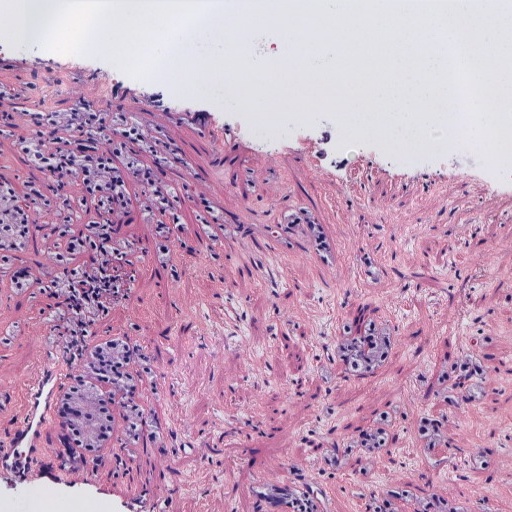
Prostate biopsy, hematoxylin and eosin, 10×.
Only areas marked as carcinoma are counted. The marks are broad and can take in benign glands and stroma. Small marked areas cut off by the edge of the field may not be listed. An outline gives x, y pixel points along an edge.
Diagnosis: prostatic adenocarcinoma
Gleason pattern 5: about 35% of the tissue
Pattern 5:
0,103 0,364 26,323 44,323 53,335 64,379 56,405 66,445 64,476 86,472 88,454 107,450 113,402 122,435 138,456 146,455 147,445 161,454 166,421 138,394 161,407 163,386 139,337 118,334 90,346 88,338 140,285 136,266 145,264 146,246 132,224 145,226 164,278 179,287 183,277 174,251 179,248 194,263 205,256 194,229 211,251 223,252 228,241 220,224 234,224 203,183 209,179 205,168
213,172 212,180 216,182 217,185 220,185 236,194 242,195 246,200 256,204 271,223 275,225 277,231 283,231 286,233 293,232 300,229 302,225 317,245 321,264 327,270 333,269 333,249 327,240 319,207
492,357 485,349 468,349 456,353 431,371 412,375 408,381 409,389 422,389 426,395 426,407 417,419 402,420 398,417 398,410 392,404 376,413 372,424 363,425 356,433 339,433 327,440 321,447 321,460 308,470 295,466 282,468 299,485 262,478 253,480 255,493 260,499 286,510 336,511 322,492 323,478 330,478 358,455 363,461 357,467 355,476 357,480 368,478 375,471 379,456 391,450 400,440 415,444 415,458 422,467 433,466 440,460 455,460 458,465 471,472 489,470 501,461 511,445 511,422 494,442 482,448 462,448 452,443 453,412 457,406 481,400 492,388 495,381
353,493 355,498 368,504 362,507 362,511 489,511 482,507 470,506 462,494 457,491 430,491 411,486 404,481 379,492 357,489